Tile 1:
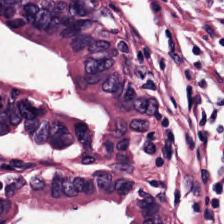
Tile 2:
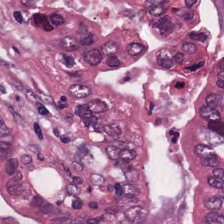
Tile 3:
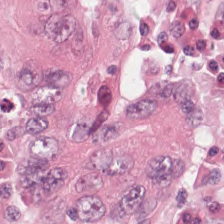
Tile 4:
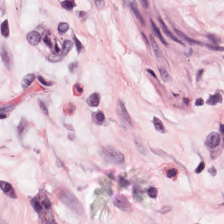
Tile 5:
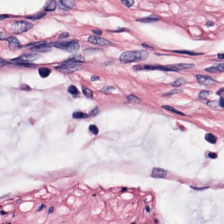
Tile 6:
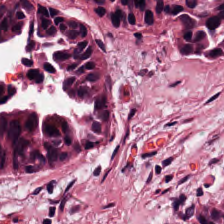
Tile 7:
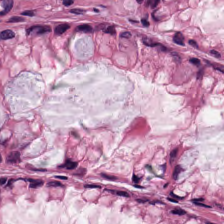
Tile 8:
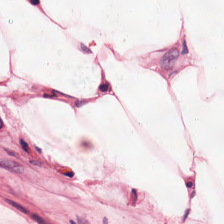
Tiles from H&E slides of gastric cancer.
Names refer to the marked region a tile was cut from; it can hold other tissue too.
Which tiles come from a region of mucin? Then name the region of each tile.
Tile 5.
Tile 1: tumor epithelium.
Tile 2: tumor epithelium.
Tile 3: tumor epithelium.
Tile 4: stroma.
Tile 5: mucin.
Tile 6: tumor epithelium.
Tile 7: normal gastric mucosa.
Tile 8: adipose tissue.